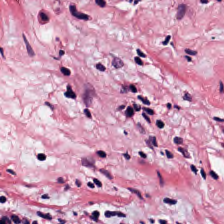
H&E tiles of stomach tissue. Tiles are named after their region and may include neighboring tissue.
Region of stroma.
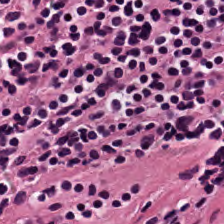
Region of lymphocyte aggregate.
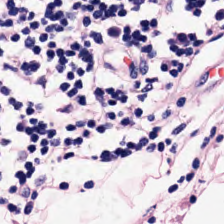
Region of lymphocyte aggregate.
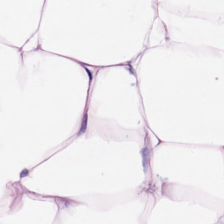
Region of adipose tissue.